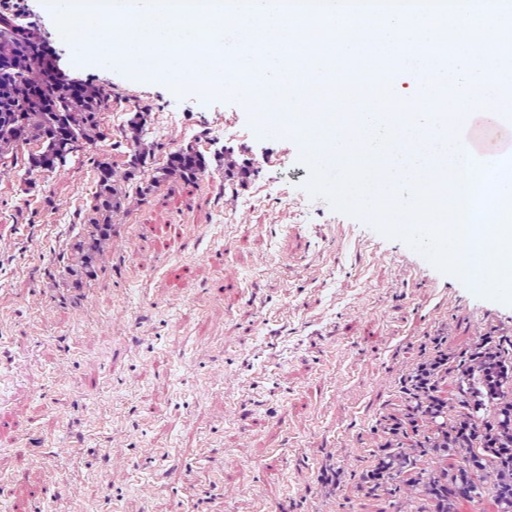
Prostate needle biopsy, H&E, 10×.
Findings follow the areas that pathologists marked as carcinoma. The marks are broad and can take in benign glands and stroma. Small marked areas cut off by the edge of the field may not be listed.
Adenocarcinoma of the prostate, Gleason pattern 5 in about 15% of the tissue.